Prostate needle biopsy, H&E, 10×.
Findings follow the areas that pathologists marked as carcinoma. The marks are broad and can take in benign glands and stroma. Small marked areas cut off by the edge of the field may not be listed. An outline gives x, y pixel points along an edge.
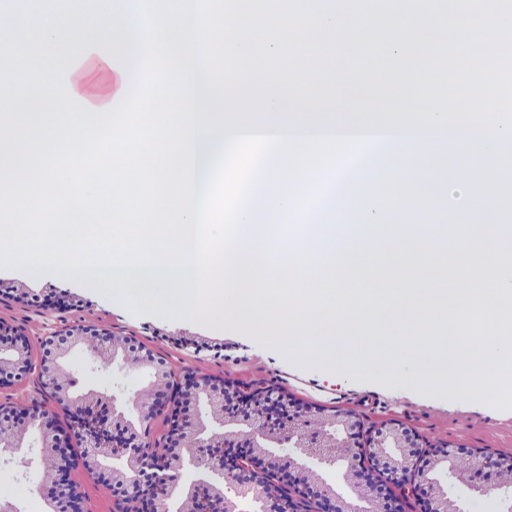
Benign prostatic tissue; no carcinoma.